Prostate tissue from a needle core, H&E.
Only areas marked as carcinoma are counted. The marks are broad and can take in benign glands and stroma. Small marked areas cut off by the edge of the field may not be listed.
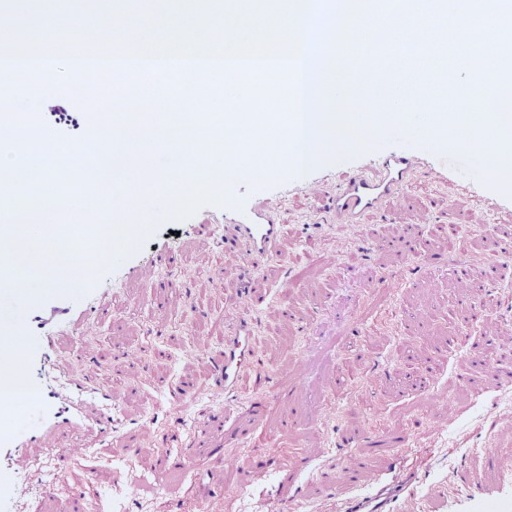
No carcinoma. Benign prostate.